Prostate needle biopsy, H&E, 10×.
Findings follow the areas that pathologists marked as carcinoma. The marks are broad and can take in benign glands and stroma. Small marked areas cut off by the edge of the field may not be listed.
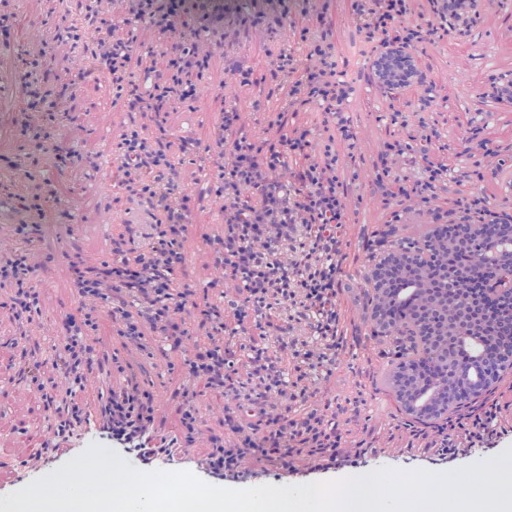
Benign prostatic tissue; no carcinoma.